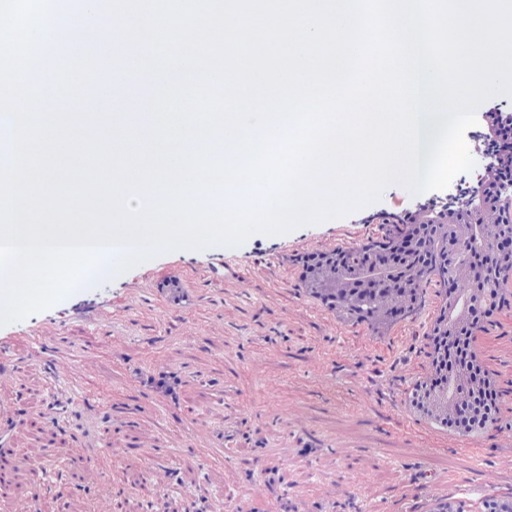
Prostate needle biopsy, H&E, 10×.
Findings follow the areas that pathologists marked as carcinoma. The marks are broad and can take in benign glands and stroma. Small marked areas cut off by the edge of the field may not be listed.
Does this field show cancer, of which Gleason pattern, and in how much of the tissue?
Yes: prostatic adenocarcinoma, Gleason pattern 4.
Pattern 4 in about 30% of the tissue.